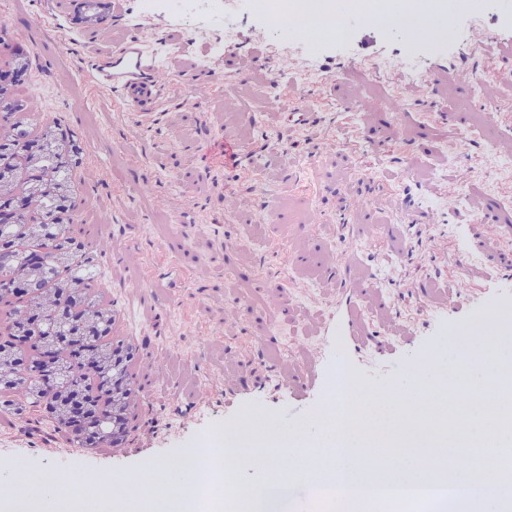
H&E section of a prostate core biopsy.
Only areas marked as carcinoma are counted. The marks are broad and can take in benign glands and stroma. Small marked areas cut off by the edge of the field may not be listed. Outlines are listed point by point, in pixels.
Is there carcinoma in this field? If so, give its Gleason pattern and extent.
Yes: prostatic adenocarcinoma, Gleason pattern 4.
Pattern 4 in about 25% of the tissue.
Pattern 4:
0,18 0,453 139,450 158,410 156,364 95,278 78,223 76,138 23,89 34,76 30,20
49,30 95,41 113,28 124,9 114,0 52,0 55,15 49,17